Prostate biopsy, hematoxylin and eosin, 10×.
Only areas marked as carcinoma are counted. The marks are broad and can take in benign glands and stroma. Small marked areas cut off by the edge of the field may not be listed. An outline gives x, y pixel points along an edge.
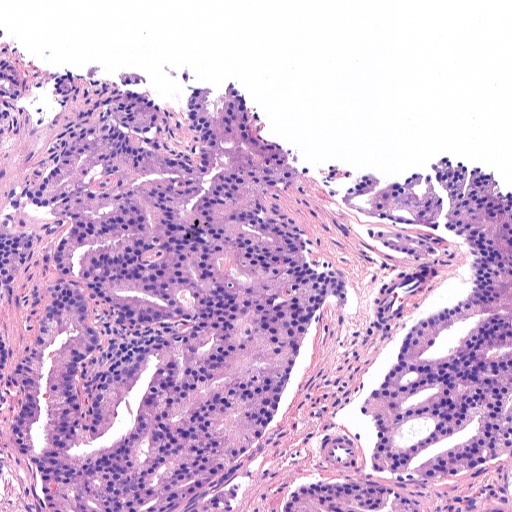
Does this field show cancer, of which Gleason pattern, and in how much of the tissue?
Yes: adenocarcinoma, Gleason pattern 4.
Pattern 4 in about 80% of the tissue.
Cribriform pattern: absent.
Pattern 4:
(0, 68) (0, 511) (231, 511) (337, 307) (249, 113)
(485, 177) (413, 176) (362, 198) (372, 215) (462, 241) (473, 295) (412, 328) (368, 398) (376, 476) (309, 486) (283, 511) (511, 511) (511, 202)